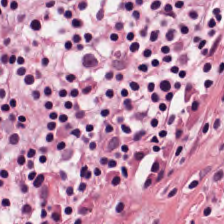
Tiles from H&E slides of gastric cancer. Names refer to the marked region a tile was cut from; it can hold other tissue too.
Region of lymphocyte aggregate.
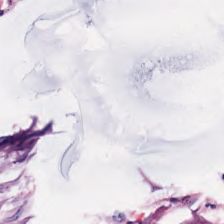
Region of mucin.
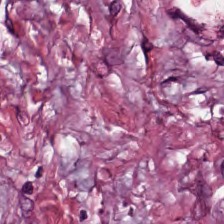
Region of stroma.
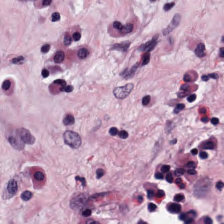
Region of stroma.
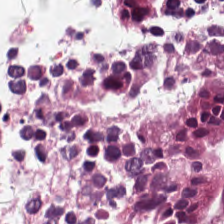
Region of debris.
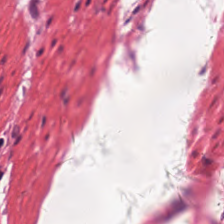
Region of smooth muscle.